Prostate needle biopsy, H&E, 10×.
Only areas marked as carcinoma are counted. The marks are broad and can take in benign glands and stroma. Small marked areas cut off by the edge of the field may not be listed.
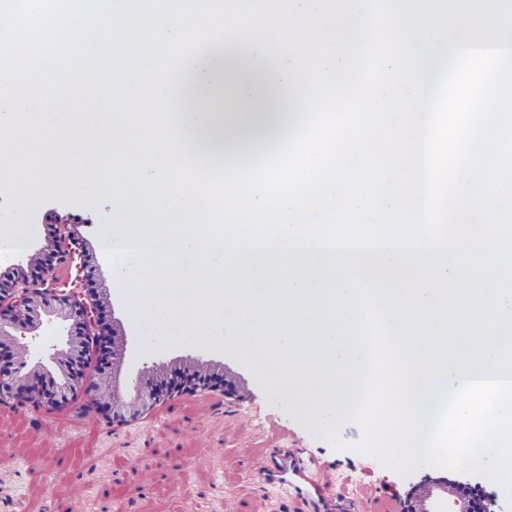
Benign prostatic tissue; no carcinoma.